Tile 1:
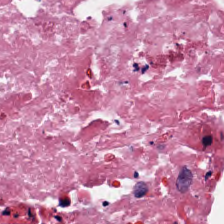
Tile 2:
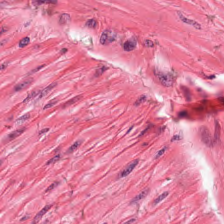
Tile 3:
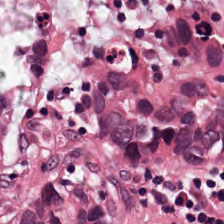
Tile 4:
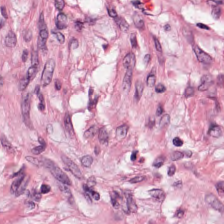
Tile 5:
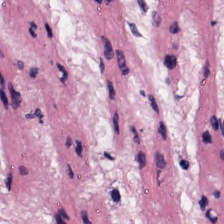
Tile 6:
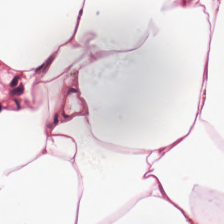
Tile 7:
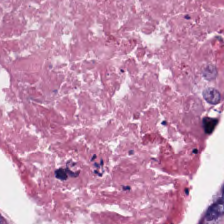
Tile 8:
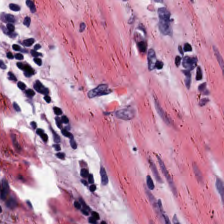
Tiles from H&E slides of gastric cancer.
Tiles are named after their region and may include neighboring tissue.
Tile 1: debris.
Tile 2: smooth muscle.
Tile 3: tumor epithelium.
Tile 4: stroma.
Tile 5: smooth muscle.
Tile 6: adipose tissue.
Tile 7: debris.
Tile 8: smooth muscle.